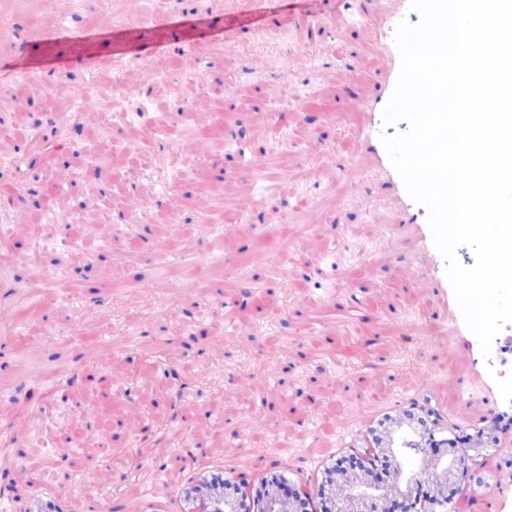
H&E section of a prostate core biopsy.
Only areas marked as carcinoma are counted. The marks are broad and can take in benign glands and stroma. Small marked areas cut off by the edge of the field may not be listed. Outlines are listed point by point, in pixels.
Prostatic adenocarcinoma, Gleason pattern 3 in about 15% of the tissue.
Pattern 3:
511,447 452,384 411,376 284,456 240,453 190,464 169,484 141,486 104,511 489,510